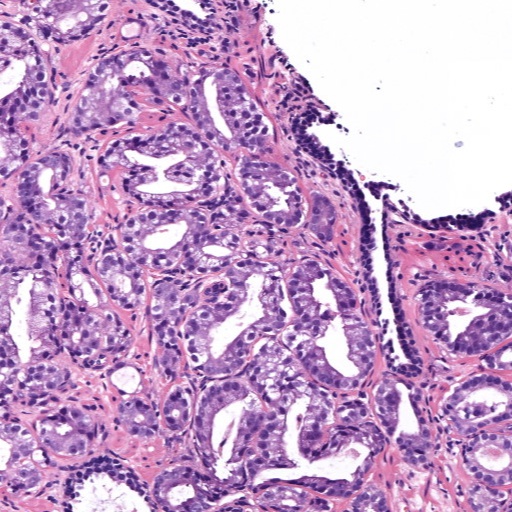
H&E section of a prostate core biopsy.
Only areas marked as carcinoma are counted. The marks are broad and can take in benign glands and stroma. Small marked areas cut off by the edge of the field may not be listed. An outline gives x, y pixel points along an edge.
Prostatic adenocarcinoma, Gleason pattern 3 in about 70% of the tissue.
Pattern 3:
(0, 12) (0, 77) (14, 76) (0, 91) (0, 186) (50, 243) (91, 261) (124, 312) (160, 283) (215, 285) (191, 309) (191, 338) (96, 375) (120, 404) (42, 412) (34, 435) (74, 466) (48, 511) (76, 511) (97, 480) (102, 506) (115, 488) (134, 495) (114, 511) (403, 511) (455, 452) (473, 483) (511, 504) (506, 289) (415, 277) (407, 308) (429, 374) (392, 378) (352, 283) (354, 232) (307, 188) (296, 137) (270, 135) (248, 65) (202, 66) (184, 93) (160, 46) (82, 56)